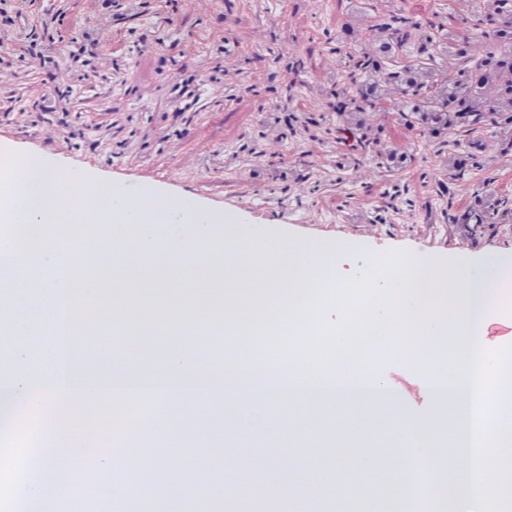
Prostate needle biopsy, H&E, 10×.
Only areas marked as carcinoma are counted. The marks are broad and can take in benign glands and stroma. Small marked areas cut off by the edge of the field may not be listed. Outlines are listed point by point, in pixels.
Adenocarcinoma of the prostate, Gleason pattern 5 in nearly all of the tissue.
Pattern 5:
(0, 0) (0, 99) (270, 223) (511, 251) (511, 0)